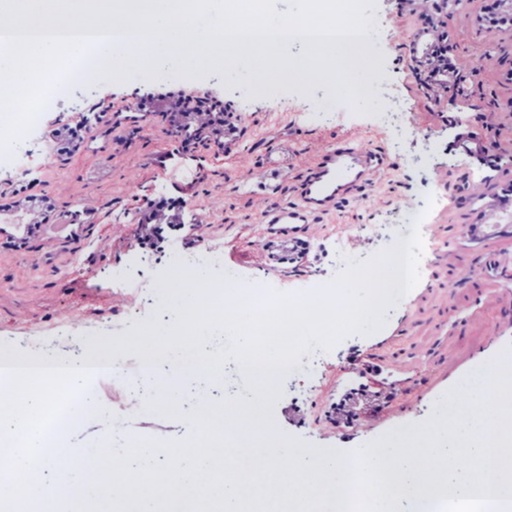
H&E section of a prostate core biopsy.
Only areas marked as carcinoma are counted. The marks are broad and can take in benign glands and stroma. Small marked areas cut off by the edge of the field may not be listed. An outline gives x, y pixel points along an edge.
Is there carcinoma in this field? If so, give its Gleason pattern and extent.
Yes: prostatic adenocarcinoma, Gleason patterns 4, 5 and 3.
Pattern 4 in about 15%, pattern 5 in about 5% and pattern 3 in under 5% of the tissue.
Pattern 4:
(401, 0) (410, 23) (407, 53) (418, 84) (461, 113) (458, 144) (465, 168) (454, 181) (452, 199) (466, 220) (467, 235) (481, 244) (509, 242) (511, 155) (493, 139) (492, 89) (474, 64) (469, 44) (509, 39) (511, 46) (511, 0)
Pattern 5:
(108, 98) (104, 98) (95, 103) (77, 121) (60, 124) (49, 133) (49, 139) (53, 140) (58, 145) (52, 154) (52, 157) (56, 162) (66, 162) (67, 160) (71, 160) (81, 146) (84, 138) (88, 135) (87, 134) (97, 128) (97, 126) (102, 123) (104, 117) (111, 114) (112, 108) (111, 103) (107, 103)
(135, 98) (138, 106) (131, 107) (131, 110) (162, 119) (165, 124) (162, 135) (177, 135) (182, 146) (188, 146) (204, 135) (214, 135) (219, 160) (226, 158) (239, 146) (238, 109) (235, 103) (227, 103) (215, 93) (207, 93) (203, 98) (192, 93)
Pattern 3:
(57, 198) (50, 192) (39, 192) (37, 195) (22, 197) (16, 202) (0, 203) (0, 236) (4, 238) (0, 243) (0, 249) (18, 251) (26, 247) (29, 241) (39, 235) (41, 229) (50, 222) (53, 214) (58, 212)